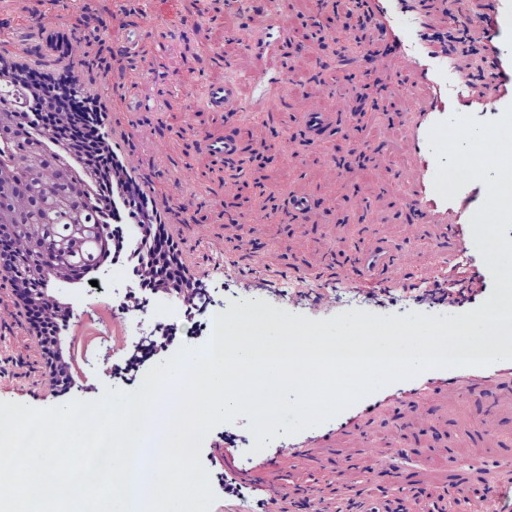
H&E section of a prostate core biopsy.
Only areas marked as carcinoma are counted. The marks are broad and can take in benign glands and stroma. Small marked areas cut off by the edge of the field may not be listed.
Benign prostatic tissue; no carcinoma.